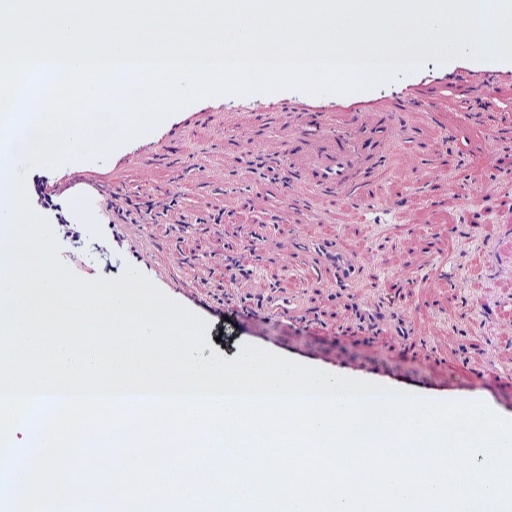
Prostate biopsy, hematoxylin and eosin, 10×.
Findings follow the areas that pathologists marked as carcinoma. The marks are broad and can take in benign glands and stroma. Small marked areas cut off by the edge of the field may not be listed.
Benign prostatic tissue; no carcinoma.